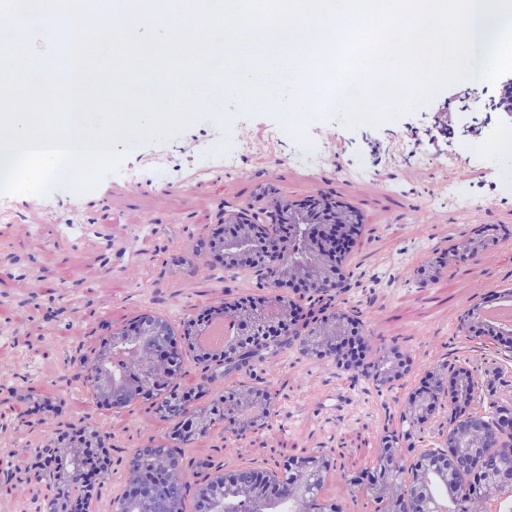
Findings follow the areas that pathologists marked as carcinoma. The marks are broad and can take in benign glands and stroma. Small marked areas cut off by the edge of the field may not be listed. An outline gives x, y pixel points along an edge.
Prostate biopsy, hematoxylin and eosin, 10×.
Diagnosis: adenocarcinoma of the prostate
Gleason pattern 3: about 65% of the tissue
Pattern 3:
511,219 458,223 432,256 349,279 375,221 362,202 319,188 221,213 201,256 251,280 167,337 155,311 120,308 89,339 64,431 57,398 1,407 0,511 511,511 511,257 484,262